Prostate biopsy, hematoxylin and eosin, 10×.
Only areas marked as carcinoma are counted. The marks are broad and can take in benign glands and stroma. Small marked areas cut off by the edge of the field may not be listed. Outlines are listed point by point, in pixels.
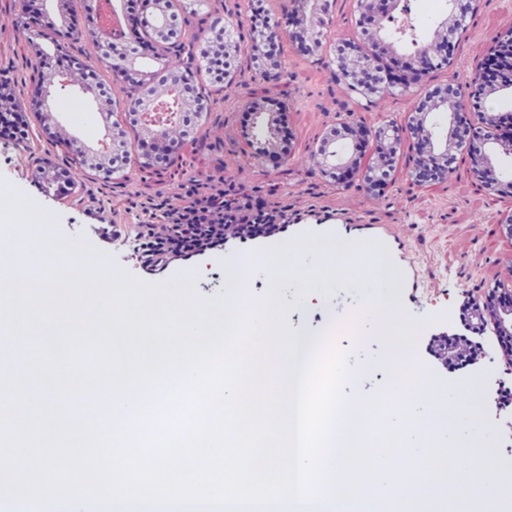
Adenocarcinoma of the prostate, Gleason pattern 3 in about 60% of the tissue.
Pattern 3:
(0, 0) (0, 10) (31, 19) (21, 31) (40, 65) (41, 134) (65, 163) (30, 150) (25, 110) (0, 80) (0, 150) (24, 160) (38, 194) (66, 194) (69, 167) (110, 183) (139, 164) (151, 174) (177, 165) (183, 143) (237, 81) (248, 102) (242, 146) (270, 174) (285, 169) (295, 155) (293, 116) (258, 92) (281, 71) (285, 41) (312, 66) (334, 66) (351, 99) (350, 116) (320, 131) (314, 148) (334, 195) (368, 144) (368, 171) (355, 194) (384, 199) (398, 176) (404, 132) (418, 188) (454, 176) (470, 157) (495, 193) (511, 199) (511, 176) (498, 171) (499, 159) (511, 159) (511, 107) (490, 108) (492, 96) (511, 92) (511, 0) (445, 0) (429, 37) (418, 32) (413, 0)